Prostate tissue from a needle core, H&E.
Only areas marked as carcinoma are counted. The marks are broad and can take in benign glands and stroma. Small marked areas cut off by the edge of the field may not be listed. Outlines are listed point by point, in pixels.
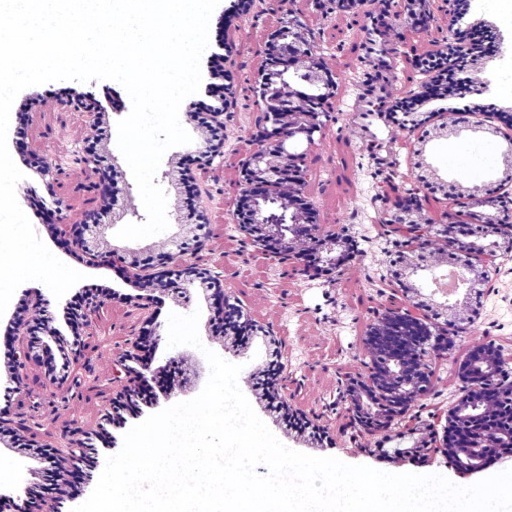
Adenocarcinoma, Gleason pattern 4 in about 20% and pattern 3 in about 10% of the tissue.
Cribriform glands are present.
Pattern 4:
(285, 23) (270, 31) (259, 51) (259, 114) (255, 120) (256, 130) (281, 138) (242, 157) (238, 165) (242, 186) (232, 199) (233, 221) (242, 235) (267, 253) (309, 260) (313, 272) (329, 276) (344, 269) (357, 255) (358, 247) (347, 232) (323, 239) (327, 224) (324, 210) (314, 199) (303, 197) (313, 184) (306, 155) (318, 144) (312, 129) (333, 119) (327, 103) (338, 91) (338, 78) (317, 55) (304, 28)
(395, 306) (386, 306) (378, 316) (365, 321) (360, 329) (362, 352) (374, 364) (368, 375) (370, 385) (364, 387) (352, 374) (344, 381) (345, 400) (352, 421) (364, 433) (378, 435) (396, 425) (397, 418) (411, 410) (418, 395) (431, 389) (439, 355) (446, 354) (455, 345) (449, 333)
(498, 343) (476, 343) (460, 358) (457, 377) (466, 393) (452, 408) (444, 433) (446, 462) (454, 476) (511, 459) (511, 374)
Pattern 3:
(474, 113) (442, 115) (418, 128) (408, 151) (408, 170) (416, 183) (382, 188) (369, 202) (373, 223) (390, 248) (383, 259) (387, 276) (421, 311) (452, 330) (474, 327) (488, 290) (511, 267) (511, 215) (505, 198) (511, 189) (511, 128)